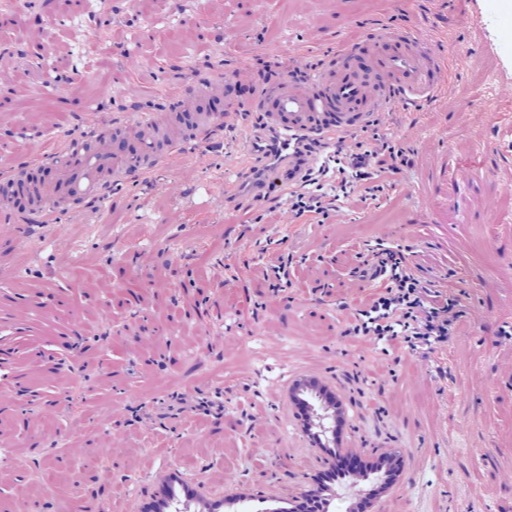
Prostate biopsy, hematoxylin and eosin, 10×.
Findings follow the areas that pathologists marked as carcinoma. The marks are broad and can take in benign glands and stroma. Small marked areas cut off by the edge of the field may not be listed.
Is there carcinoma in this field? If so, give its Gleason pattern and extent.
No carcinoma. Benign prostate.